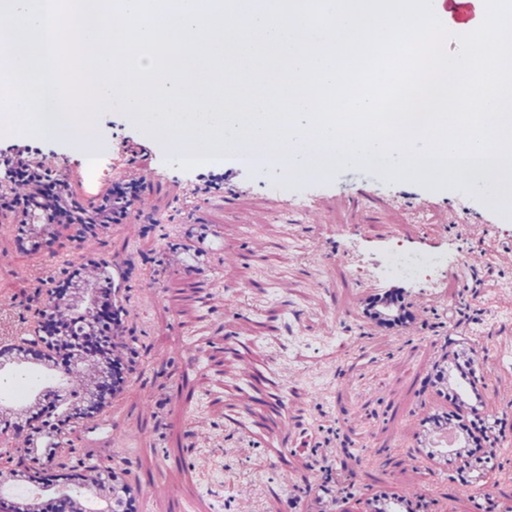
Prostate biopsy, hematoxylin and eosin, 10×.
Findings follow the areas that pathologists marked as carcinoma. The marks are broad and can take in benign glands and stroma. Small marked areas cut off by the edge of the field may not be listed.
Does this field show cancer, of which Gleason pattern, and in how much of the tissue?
Yes: adenocarcinoma, Gleason pattern 4.
Pattern 4 in nearly all of the tissue.